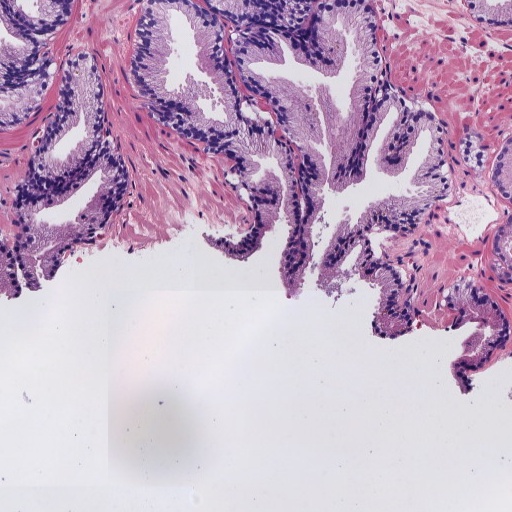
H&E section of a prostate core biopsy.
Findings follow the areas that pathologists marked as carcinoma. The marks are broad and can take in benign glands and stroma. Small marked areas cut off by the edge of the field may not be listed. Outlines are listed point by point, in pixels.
Diagnosis: adenocarcinoma of the prostate
Gleason pattern 3: under 5% of the tissue
Pattern 3:
461,0 464,16 480,29 511,32 511,0
511,130 495,146 488,167 494,193 508,212 493,234 490,249 495,263 511,272